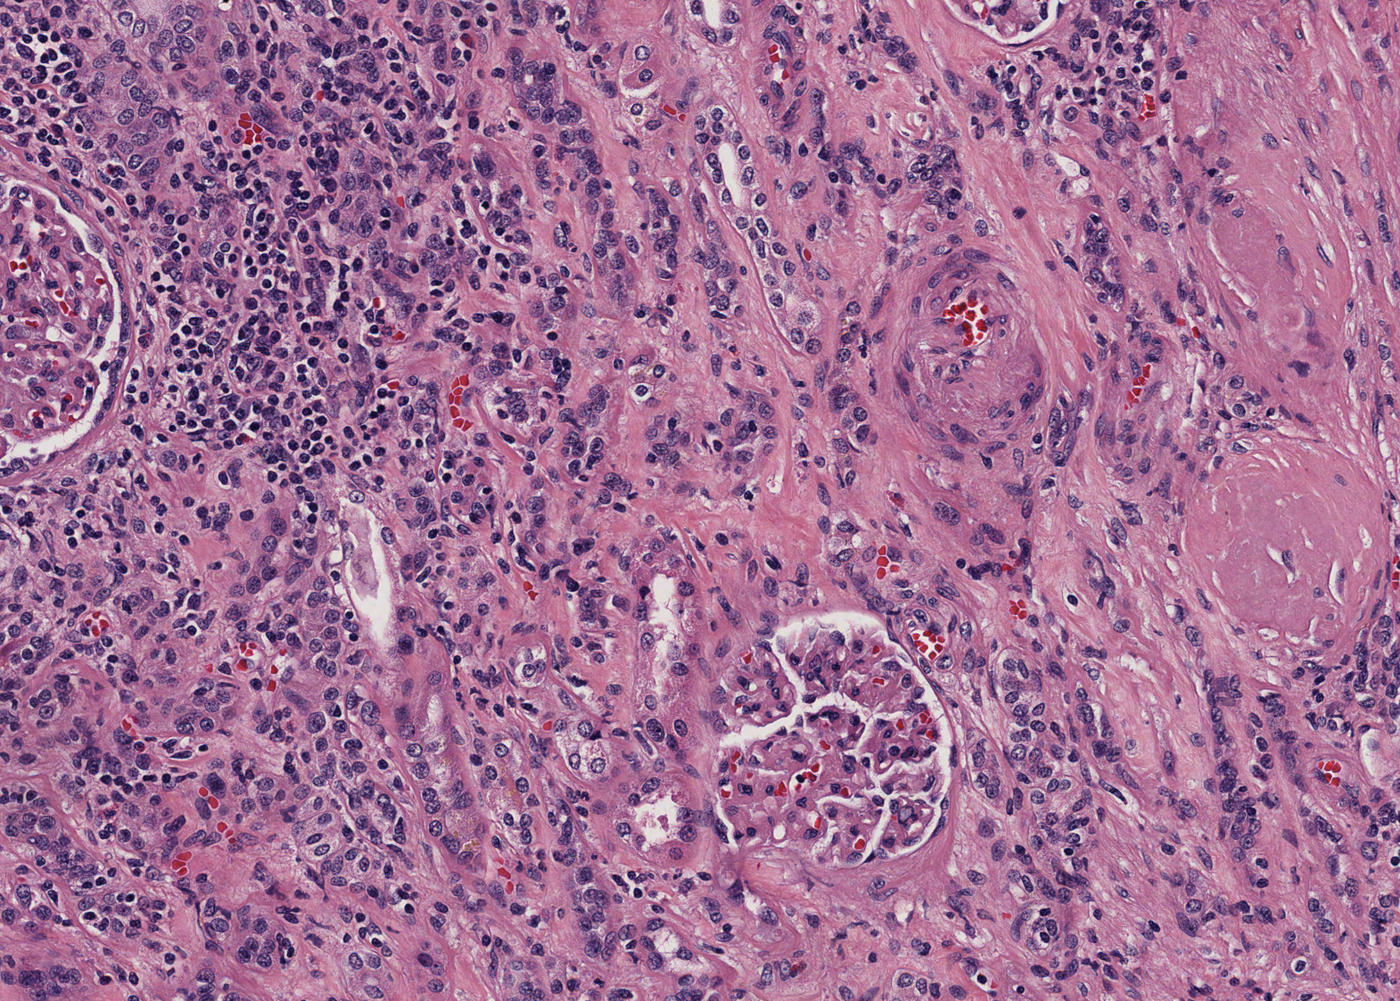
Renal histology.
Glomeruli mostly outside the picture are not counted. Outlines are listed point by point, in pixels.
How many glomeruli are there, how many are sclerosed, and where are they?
3 glomeruli: 2 non-sclerosed and 1 sclerotic.
Non-sclerosed:
- 0,154 0,489 73,463 122,416 134,279 104,218 54,171 (cut by the edge)
- 825,604 736,649 714,690 702,806 721,853 771,882 889,881 942,852 963,748 944,699 881,616
Sclerotic:
- 1271,437 1220,458 1191,509 1186,547 1219,616 1265,648 1323,658 1374,627 1393,581 1393,519 1371,468 1340,444